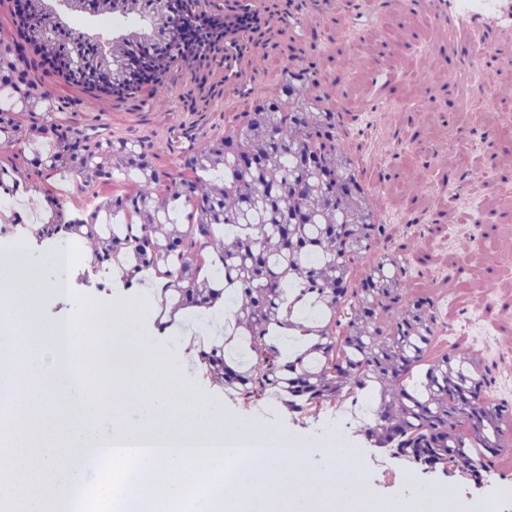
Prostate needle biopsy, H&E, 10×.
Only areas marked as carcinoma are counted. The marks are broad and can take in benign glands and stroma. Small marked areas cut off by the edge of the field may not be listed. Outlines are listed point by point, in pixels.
Diagnosis: adenocarcinoma
Gleason pattern 4: about 50% of the tissue
Pattern 4:
(0, 4) (0, 215) (42, 245) (81, 239) (76, 273) (107, 295) (157, 280) (150, 325) (185, 333) (186, 367) (311, 423) (342, 420) (424, 475) (476, 484) (511, 455) (500, 383) (404, 268) (372, 254) (388, 218) (372, 170) (287, 134) (159, 158) (115, 118) (55, 98)